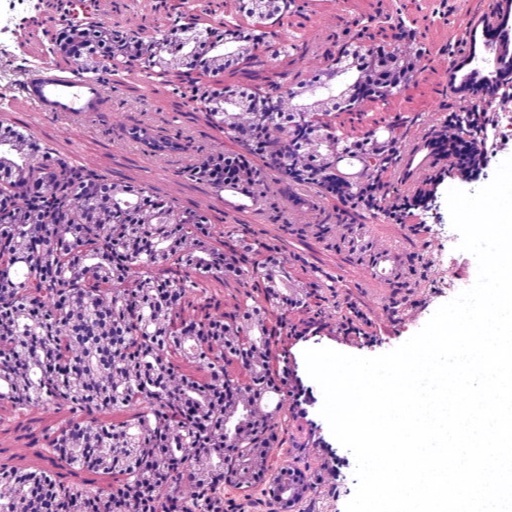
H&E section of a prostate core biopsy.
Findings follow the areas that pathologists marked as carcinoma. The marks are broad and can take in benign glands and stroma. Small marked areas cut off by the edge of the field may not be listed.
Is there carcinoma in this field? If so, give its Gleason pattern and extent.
Yes: adenocarcinoma of the prostate, Gleason pattern 4.
Pattern 4 in about 60% of the tissue.